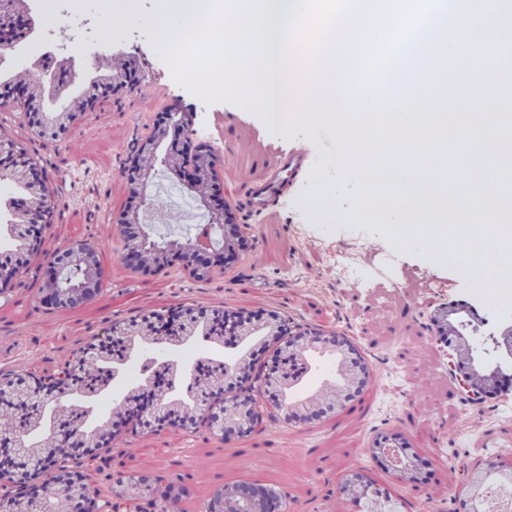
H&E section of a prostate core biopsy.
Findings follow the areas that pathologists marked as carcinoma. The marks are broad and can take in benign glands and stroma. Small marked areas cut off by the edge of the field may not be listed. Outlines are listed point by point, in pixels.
Adenocarcinoma of the prostate, Gleason pattern 3 in about 20% of the tissue.
Pattern 3:
189,100 168,104 125,167 128,194 118,216 123,240 115,253 104,257 80,244 56,254 26,296 38,315 67,314 97,301 111,264 144,278 175,270 202,289 250,256 259,235 233,198 222,152 209,140 196,142 198,108
201,511 284,511 288,503 269,485 259,481 234,481 208,500
333,482 351,511 511,511 511,456 468,461 445,480 407,436 384,425 363,432 365,475 344,471